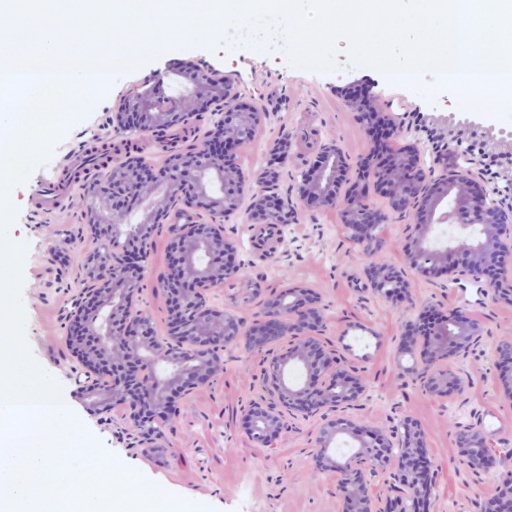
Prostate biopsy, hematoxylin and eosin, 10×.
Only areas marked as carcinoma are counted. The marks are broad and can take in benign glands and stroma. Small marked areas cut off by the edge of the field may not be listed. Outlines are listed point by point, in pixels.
Prostatic adenocarcinoma, Gleason pattern 3 in about 75% of the tissue.
Pattern 3:
34,176 16,227 32,237 32,341 129,460 189,474 200,394 237,357 256,360 271,386 247,408 251,447 273,455 320,436 343,511 380,511 372,397 321,341 325,291 295,284 248,316 223,301 231,269 250,263 236,229 297,227 301,211 335,227 343,255 384,262 365,283 382,312 413,316 390,348 402,385 416,378 432,401 463,407 456,434 482,475 507,455 510,230 469,176 437,178 367,87 220,63 168,71 100,109
397,419 386,488 386,511 511,511 511,475 493,493 467,510 454,502 447,475 437,465 435,439 423,414 410,412